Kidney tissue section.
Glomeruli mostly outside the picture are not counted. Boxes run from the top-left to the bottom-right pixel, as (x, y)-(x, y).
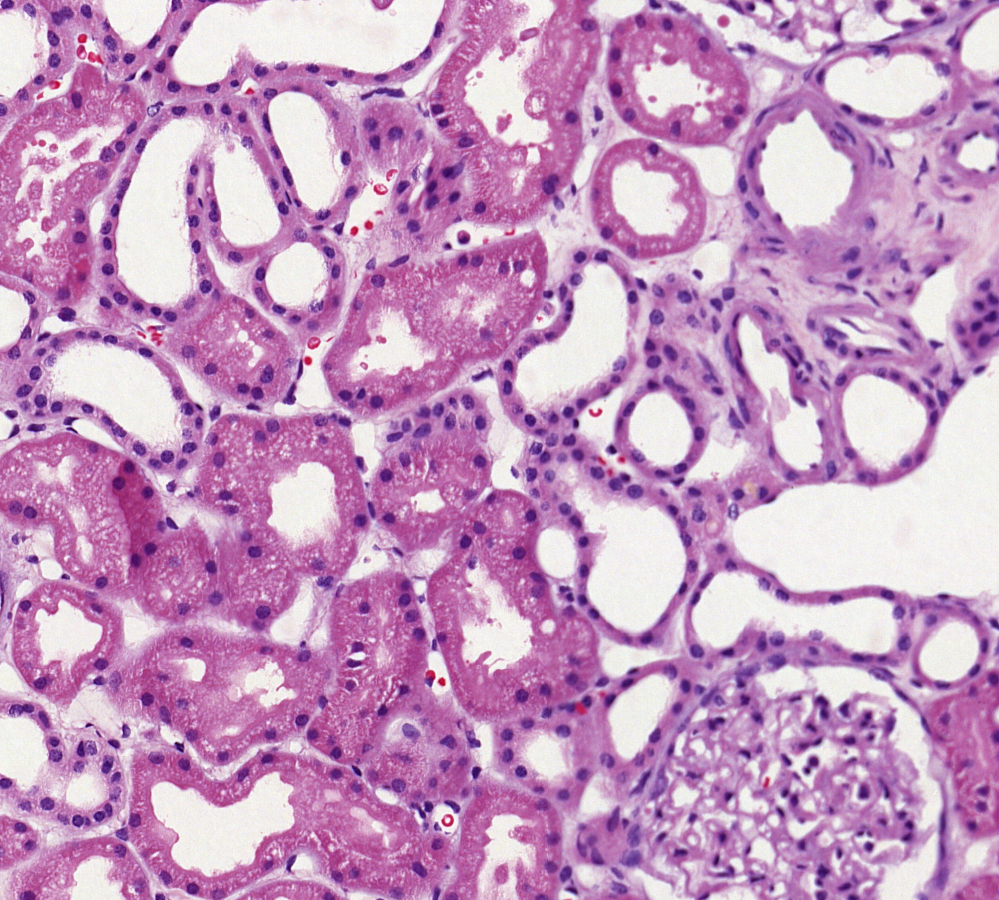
One non-sclerosed glomerulus.
Non-sclerosed:
- (626, 640)-(958, 899) (cut by the edge)